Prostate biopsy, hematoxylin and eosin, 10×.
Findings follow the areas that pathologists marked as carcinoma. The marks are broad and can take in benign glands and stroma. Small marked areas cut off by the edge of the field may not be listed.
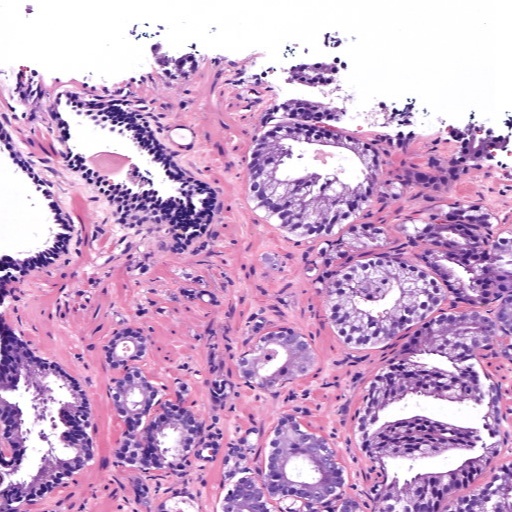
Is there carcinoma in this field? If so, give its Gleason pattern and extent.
Yes: adenocarcinoma, Gleason pattern 3.
Pattern 3 in about 5% of the tissue.